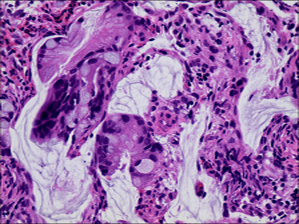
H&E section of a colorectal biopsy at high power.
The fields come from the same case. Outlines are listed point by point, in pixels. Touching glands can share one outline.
Tumor epithelium in the picture above:
(0, 0) (0, 223) (45, 223) (33, 205) (32, 179) (11, 155) (8, 129) (35, 94) (32, 49) (57, 36) (41, 45) (37, 66) (41, 81) (51, 81) (30, 139) (67, 140) (73, 131) (67, 154) (74, 157) (103, 123) (80, 223) (100, 223) (106, 198) (96, 169) (113, 173) (124, 152) (139, 193) (135, 212) (162, 223) (183, 166) (180, 124) (193, 122) (201, 102) (213, 112) (199, 143) (198, 173) (203, 167) (219, 185) (223, 215) (298, 223) (298, 117) (275, 113) (256, 149) (243, 141) (237, 102) (252, 45) (227, 13) (251, 3) (266, 18) (278, 52) (290, 56) (265, 97) (288, 96) (298, 109) (298, 3) (271, 0) (287, 14) (279, 17) (259, 0) (176, 0) (172, 11) (136, 0); excluding (185, 69) (183, 90) (173, 98) (159, 96) (153, 91) (149, 107) (142, 116) (107, 112) (117, 83) (137, 67) (147, 67) (147, 62) (156, 53) (176, 58); excluding (174, 28) (173, 33) (177, 41) (177, 48) (172, 44) (172, 50) (160, 50) (152, 47) (147, 49) (140, 55) (136, 54) (137, 50) (147, 41) (152, 40) (158, 33) (162, 31) (165, 32) (168, 39) (171, 39) (168, 29) (170, 26); excluding (101, 4) (102, 14) (96, 21) (94, 31) (83, 45) (73, 53) (73, 49) (79, 44) (83, 36) (83, 27) (81, 23) (84, 18) (84, 13)
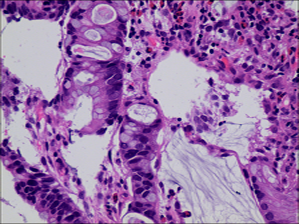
Tumor epithelium in the picture above:
(0, 0) (8, 21) (61, 25) (50, 101) (0, 58) (6, 117) (24, 104) (42, 162) (7, 140) (0, 160) (47, 223) (184, 223) (190, 213) (157, 178) (160, 155) (181, 127) (211, 155) (237, 157) (200, 137) (236, 112) (226, 83) (270, 92) (272, 133) (238, 162) (265, 222) (298, 223) (298, 11) (283, 0); excluding (113, 124) (114, 130) (109, 143) (109, 151) (95, 177) (98, 181) (96, 185) (97, 192) (93, 198) (90, 198) (84, 193) (83, 186) (76, 174) (76, 169) (64, 160) (60, 153) (60, 148) (62, 146) (66, 147) (70, 143) (70, 136) (73, 134) (79, 136) (93, 133) (102, 134) (109, 125); excluding (90, 96) (93, 100) (91, 122) (78, 130) (71, 129) (69, 126) (71, 122) (65, 120) (64, 115) (71, 109) (79, 96) (83, 94); excluding (174, 49) (181, 50) (194, 63) (212, 69) (218, 75) (216, 79) (209, 79) (210, 88) (204, 104) (194, 106) (186, 114) (185, 122) (180, 118) (165, 116) (147, 88) (149, 75)
Impression: colorectal adenocarcinoma.